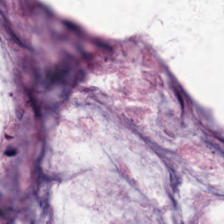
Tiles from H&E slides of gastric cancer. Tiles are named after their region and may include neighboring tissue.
Tissue type: mucus.
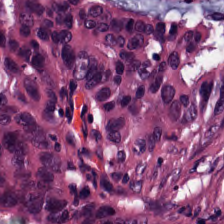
Tissue type: tumor epithelium.
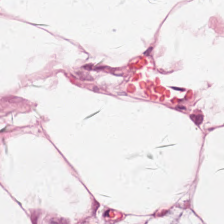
Tissue type: adipose tissue.
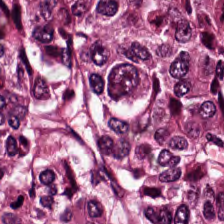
Tissue type: tumor epithelium.